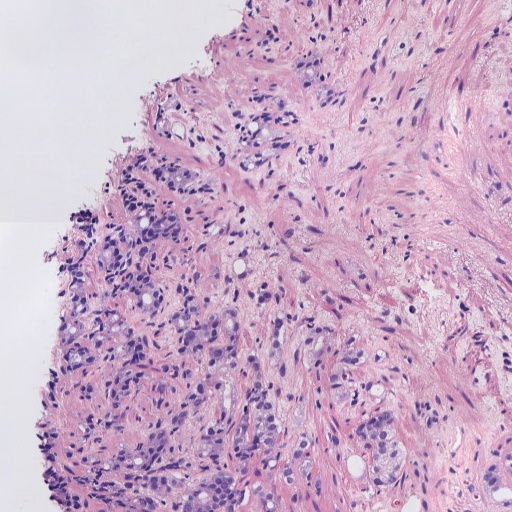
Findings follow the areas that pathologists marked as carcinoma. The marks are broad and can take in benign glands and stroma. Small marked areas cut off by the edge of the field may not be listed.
Prostate biopsy, hematoxylin and eosin, 10×.
Adenocarcinoma, Gleason pattern 4 in about 45% of the tissue.
No cribriform glands.